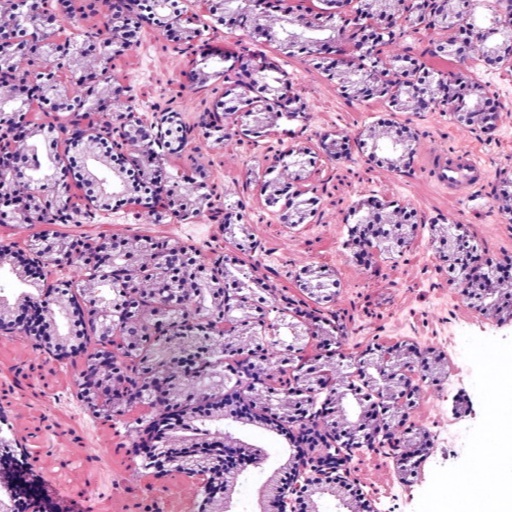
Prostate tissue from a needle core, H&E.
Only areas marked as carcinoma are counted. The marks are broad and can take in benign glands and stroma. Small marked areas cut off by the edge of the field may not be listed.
Adenocarcinoma of the prostate, Gleason pattern 4 in about 80% of the tissue.